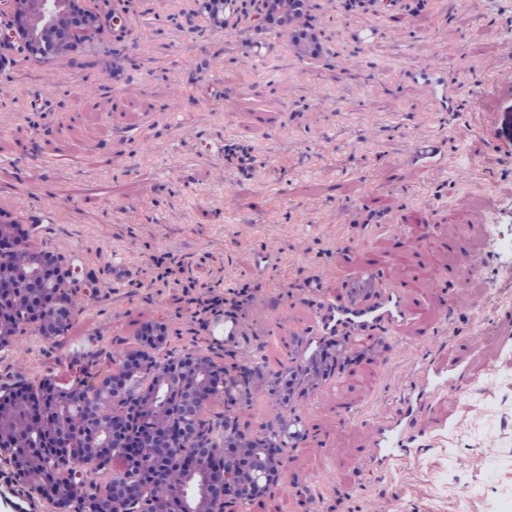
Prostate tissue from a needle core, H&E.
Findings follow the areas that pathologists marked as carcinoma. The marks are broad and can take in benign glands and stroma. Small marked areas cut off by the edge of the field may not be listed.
Prostatic adenocarcinoma, Gleason pattern 4 in about 25% of the tissue.